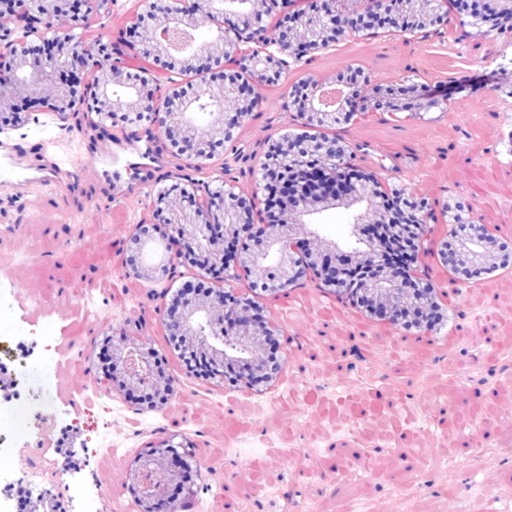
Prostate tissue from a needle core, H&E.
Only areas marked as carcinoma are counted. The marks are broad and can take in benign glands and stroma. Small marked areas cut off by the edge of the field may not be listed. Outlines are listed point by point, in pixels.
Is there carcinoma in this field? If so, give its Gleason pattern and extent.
Yes: prostatic adenocarcinoma, Gleason pattern 3.
Pattern 3 in about 65% of the tissue.
Pattern 3:
(0, 0) (0, 130) (58, 147) (107, 215) (126, 297) (95, 338) (129, 510) (192, 496) (178, 379) (273, 391) (287, 300) (437, 344) (444, 298) (511, 273) (511, 0)